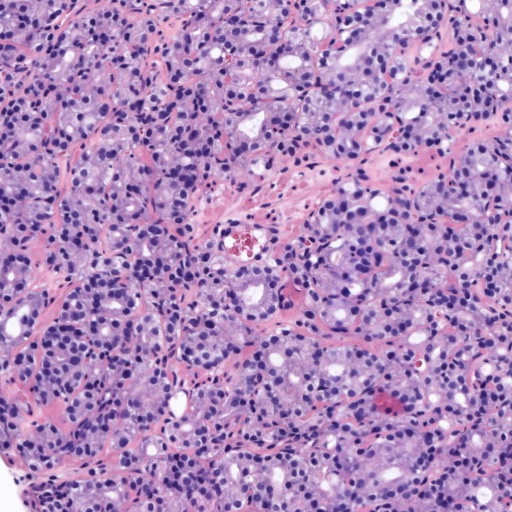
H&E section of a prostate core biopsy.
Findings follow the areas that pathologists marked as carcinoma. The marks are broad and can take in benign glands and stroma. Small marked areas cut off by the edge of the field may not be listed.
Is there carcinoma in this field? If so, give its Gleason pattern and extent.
Yes: prostatic adenocarcinoma, Gleason pattern 4.
Pattern 4 in nearly all of the tissue.